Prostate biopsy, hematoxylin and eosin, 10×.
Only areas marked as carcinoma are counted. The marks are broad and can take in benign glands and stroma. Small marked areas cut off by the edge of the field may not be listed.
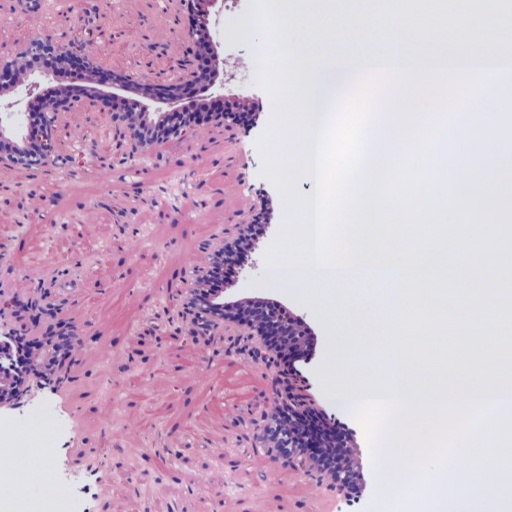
No carcinoma. Benign prostate.